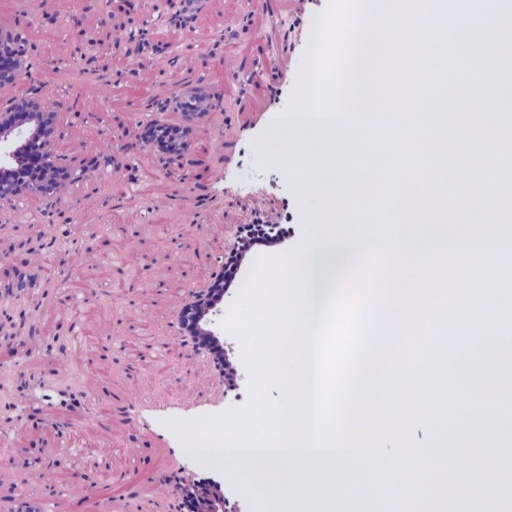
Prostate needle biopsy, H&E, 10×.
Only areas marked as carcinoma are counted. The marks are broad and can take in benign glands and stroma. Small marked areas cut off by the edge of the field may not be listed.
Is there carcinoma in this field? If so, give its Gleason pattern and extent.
Benign prostatic tissue; no carcinoma.